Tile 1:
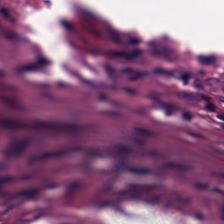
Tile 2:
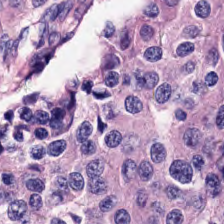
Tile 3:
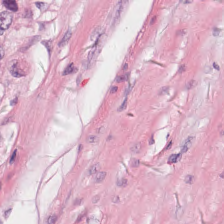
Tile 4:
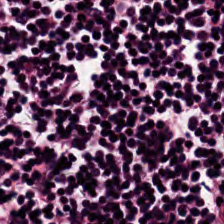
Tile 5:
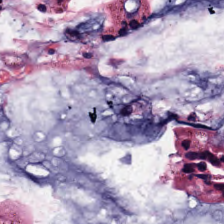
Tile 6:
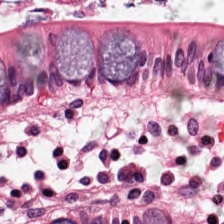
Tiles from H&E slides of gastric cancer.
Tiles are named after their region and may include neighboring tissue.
Tile 1: smooth muscle.
Tile 2: tumor epithelium.
Tile 3: smooth muscle.
Tile 4: lymphocyte aggregate.
Tile 5: mucin.
Tile 6: normal gastric mucosa.